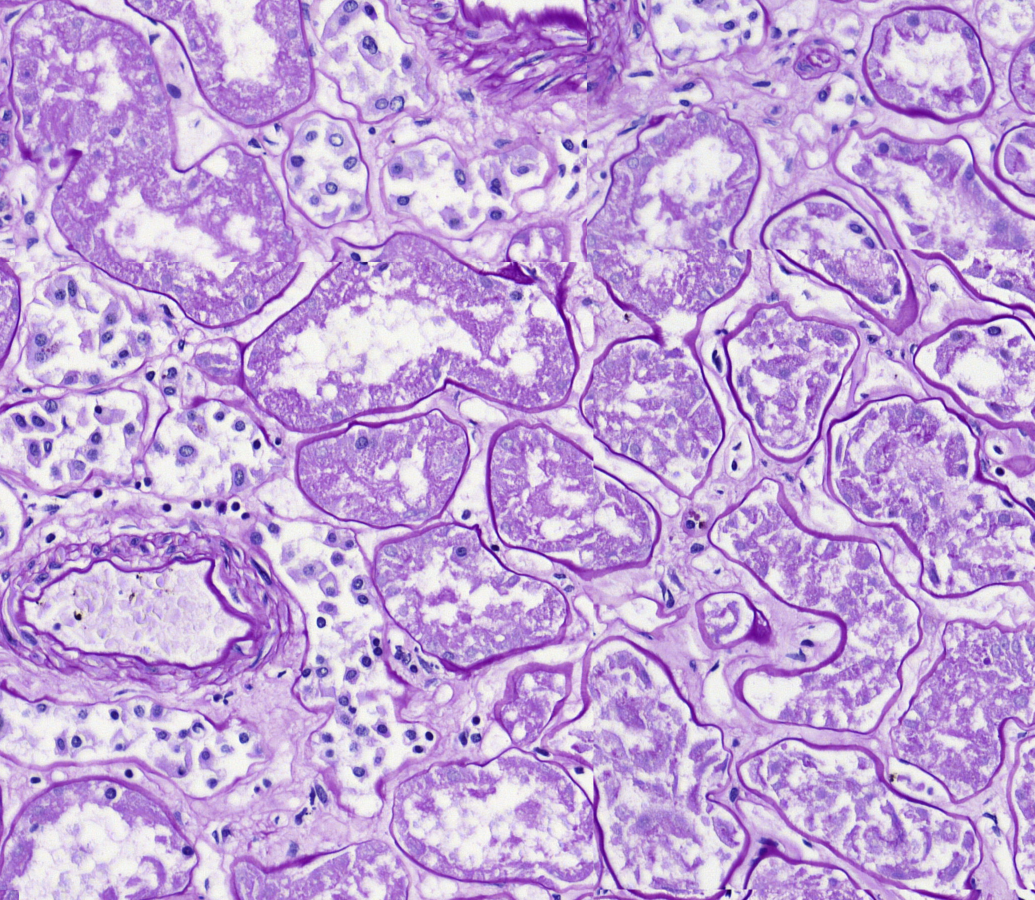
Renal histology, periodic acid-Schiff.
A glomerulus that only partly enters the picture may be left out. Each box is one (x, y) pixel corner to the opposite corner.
No glomeruli in this field.